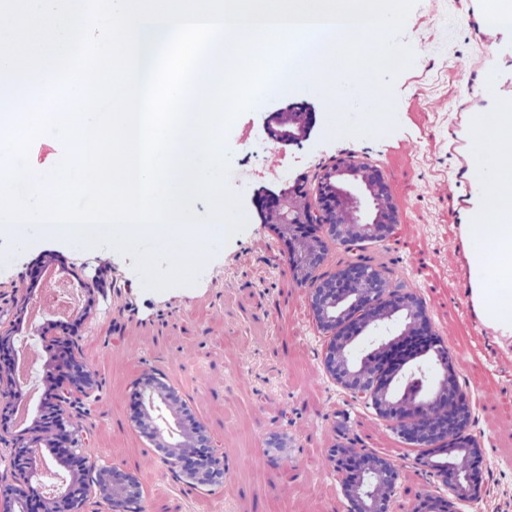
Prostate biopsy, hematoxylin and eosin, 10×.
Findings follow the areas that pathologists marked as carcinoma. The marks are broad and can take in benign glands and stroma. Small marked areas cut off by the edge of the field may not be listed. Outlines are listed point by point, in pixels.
Adenocarcinoma of the prostate, Gleason pattern 3 in about 50% of the tissue.
Pattern 3:
40,258 0,333 0,446 7,450 0,511 156,511 145,500 155,474 199,498 225,491 232,482 230,455 203,400 170,372 140,371 130,388 141,450 135,470 85,456 60,403 65,387 97,397 100,384 76,351 92,307 101,297 109,302 117,279 106,264 88,270 63,254
260,186 260,221 310,313 318,369 328,384 356,398 426,482 428,497 411,511 477,511 485,498 487,444 469,438 473,400 457,354 433,327 418,286 387,290 373,269 370,251 398,231 390,172 375,160 344,158 314,167 291,191
339,408 331,424 333,441 338,448 328,451 323,463 339,478 344,511 395,511 394,486 398,474 392,460 384,451 372,446 364,429 351,414